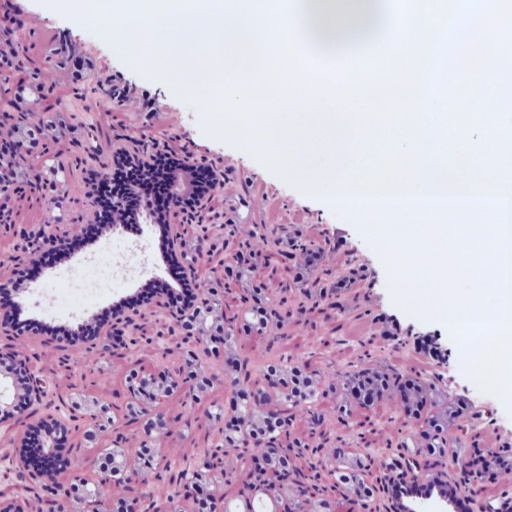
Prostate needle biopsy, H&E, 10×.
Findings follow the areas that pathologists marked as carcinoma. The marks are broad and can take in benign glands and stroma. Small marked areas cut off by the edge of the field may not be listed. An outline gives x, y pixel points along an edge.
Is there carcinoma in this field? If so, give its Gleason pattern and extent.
Yes: adenocarcinoma of the prostate, Gleason patterns 5 and 4.
Pattern 5 in about 15% and pattern 4 in about 10% of the tissue.
Pattern 5:
(320, 385) (313, 371) (297, 362) (258, 368) (238, 329) (225, 324) (219, 334) (219, 360) (213, 376) (196, 349) (184, 348) (178, 356) (177, 380) (153, 366) (128, 366) (122, 375) (121, 393) (69, 390) (63, 401) (93, 422) (76, 436) (83, 449) (128, 423) (136, 423) (142, 464) (158, 471) (179, 445) (190, 441) (199, 464) (207, 467) (281, 441) (294, 429) (295, 411) (310, 409) (320, 400)
(281, 286) (284, 295) (299, 307) (317, 311) (322, 304) (348, 296) (372, 279) (370, 267) (357, 263) (344, 267) (323, 283) (314, 283) (311, 278) (322, 256) (323, 243) (316, 237) (308, 237) (291, 250)
Pattern 4:
(43, 500) (52, 511) (258, 511) (259, 503) (267, 503) (268, 511) (369, 511) (377, 506) (381, 493) (363, 472) (343, 468) (315, 472) (295, 482) (244, 484) (194, 495) (142, 465) (128, 441) (110, 439) (77, 462) (72, 445) (56, 467) (55, 502) (48, 495)